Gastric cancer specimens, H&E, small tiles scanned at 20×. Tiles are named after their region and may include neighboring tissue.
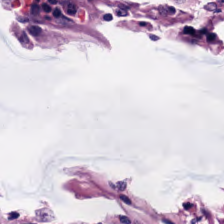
Mucin.
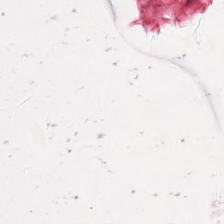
Mucin.
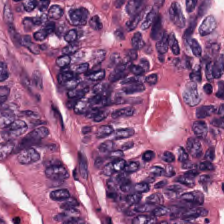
Tumor epithelium.
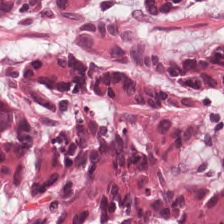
Tumor epithelium.